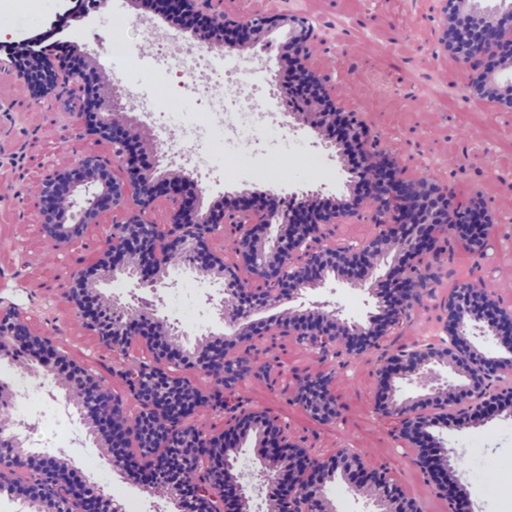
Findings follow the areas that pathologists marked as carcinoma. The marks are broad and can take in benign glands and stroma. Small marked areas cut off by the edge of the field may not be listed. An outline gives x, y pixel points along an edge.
Prostate biopsy, hematoxylin and eosin, 10×.
No carcinoma. Benign prostate.